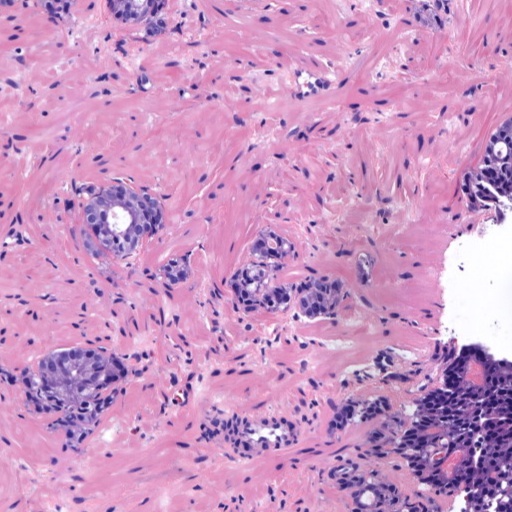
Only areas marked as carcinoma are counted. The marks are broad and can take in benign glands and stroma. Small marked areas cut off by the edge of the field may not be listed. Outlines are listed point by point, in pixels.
Prostate biopsy, hematoxylin and eosin, 10×.
Adenocarcinoma of the prostate, Gleason pattern 4 in under 5% of the tissue.
Pattern 4:
102,7 108,18 119,22 140,23 145,37 159,39 174,27 175,3 182,0 103,0